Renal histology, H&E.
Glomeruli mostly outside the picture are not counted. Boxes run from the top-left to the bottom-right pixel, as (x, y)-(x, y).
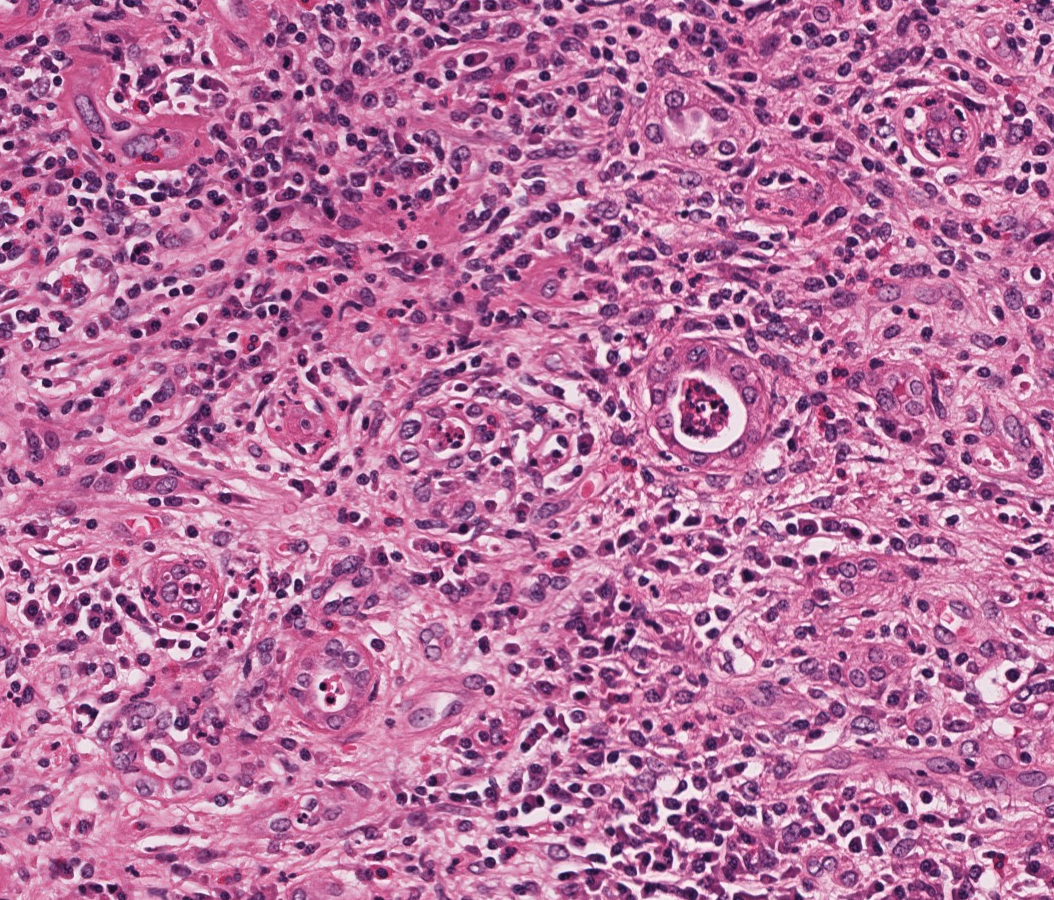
This field holds no glomerulus.